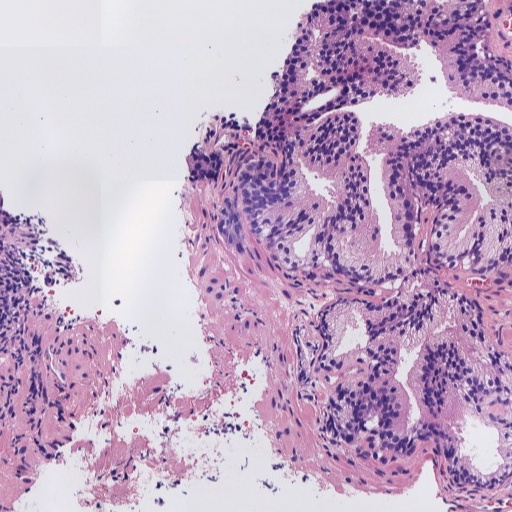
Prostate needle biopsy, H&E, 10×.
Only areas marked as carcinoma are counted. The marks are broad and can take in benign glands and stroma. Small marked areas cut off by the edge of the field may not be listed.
Benign prostatic tissue; no carcinoma.